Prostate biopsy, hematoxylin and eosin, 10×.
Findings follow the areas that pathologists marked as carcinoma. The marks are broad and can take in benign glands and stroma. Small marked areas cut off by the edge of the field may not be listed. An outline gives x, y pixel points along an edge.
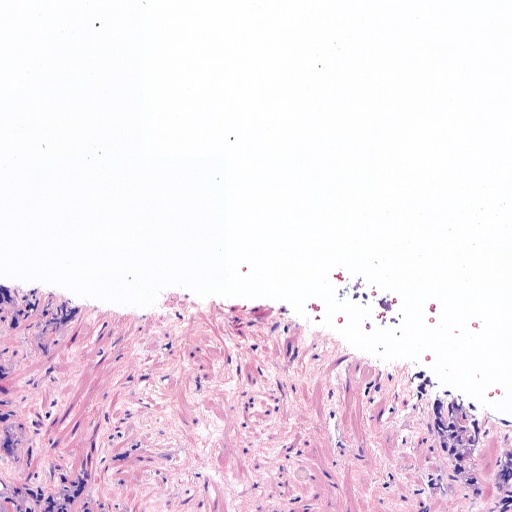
Adenocarcinoma, Gleason pattern 5 in about 5% of the tissue.
Pattern 5:
(110, 427) (99, 429) (95, 440) (73, 461) (41, 469) (29, 502) (12, 497) (0, 511) (113, 511) (101, 499) (113, 443)